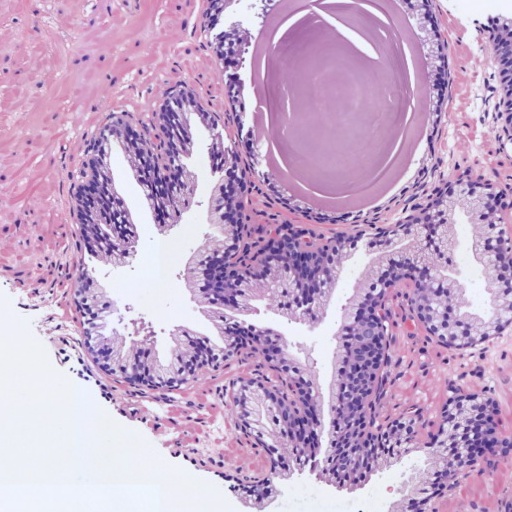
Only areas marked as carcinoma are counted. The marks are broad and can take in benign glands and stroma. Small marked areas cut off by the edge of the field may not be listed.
H&E section of a prostate core biopsy.
No carcinoma. Benign prostate.